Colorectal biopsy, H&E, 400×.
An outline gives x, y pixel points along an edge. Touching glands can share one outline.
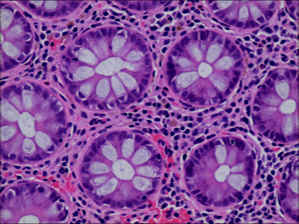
The tissue shows benign colorectal glands without dysplasia.
Crypts:
(10, 0) (0, 0) (0, 71) (20, 63) (34, 38) (20, 8)
(22, 81) (0, 89) (0, 153) (15, 162) (28, 163) (50, 155) (59, 145) (66, 121) (52, 88)
(0, 192) (0, 223) (67, 223) (67, 211) (48, 184) (18, 181)
(91, 28) (68, 50) (63, 64) (70, 91) (94, 108) (134, 101) (152, 72) (151, 53) (142, 35) (130, 28)
(100, 134) (84, 156) (85, 193) (111, 207) (136, 208) (148, 203) (164, 174) (160, 156) (140, 134)
(194, 29) (172, 48) (167, 74) (182, 101) (210, 107) (225, 99) (242, 74) (241, 51) (221, 34)
(236, 137) (206, 139) (184, 162) (186, 184) (201, 203) (225, 206) (247, 198) (252, 189) (251, 153) (248, 145)
(206, 0) (219, 21) (242, 28) (263, 24) (278, 8) (277, 0)
(286, 63) (271, 69) (259, 85) (251, 114) (256, 131) (276, 143) (293, 144) (298, 143) (298, 67)
(290, 162) (284, 169) (283, 180) (278, 194) (278, 200) (281, 211) (298, 221) (298, 160)